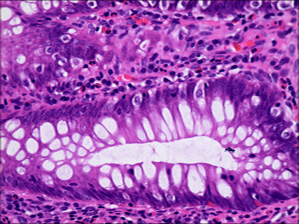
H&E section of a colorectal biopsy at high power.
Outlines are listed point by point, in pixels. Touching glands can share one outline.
The findings are those of low-grade intraepithelial neoplasia.
Epithelium:
0,83 35,88 93,57 96,50 61,21 114,0 0,0
298,137 276,87 200,77 0,120 0,189 249,211 298,196
127,0 137,5 149,3 160,8 186,12 195,7 203,13 218,17 259,10 275,13 290,7 298,8 298,0